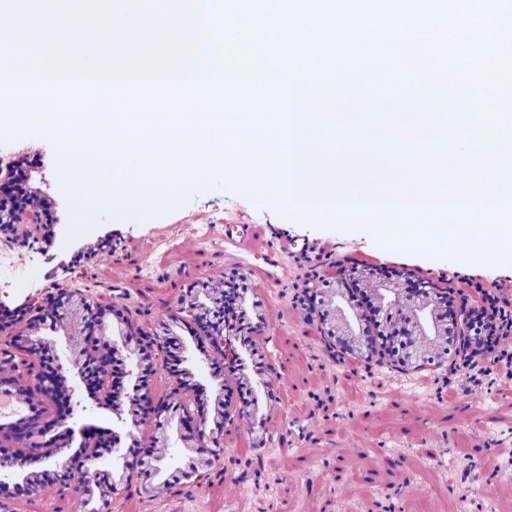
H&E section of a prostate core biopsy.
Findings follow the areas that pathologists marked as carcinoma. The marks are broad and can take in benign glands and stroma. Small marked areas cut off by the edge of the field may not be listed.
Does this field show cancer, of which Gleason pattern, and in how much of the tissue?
Benign prostatic tissue; no carcinoma.